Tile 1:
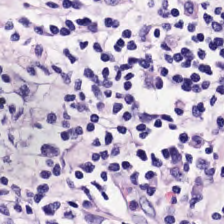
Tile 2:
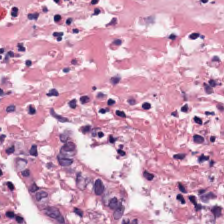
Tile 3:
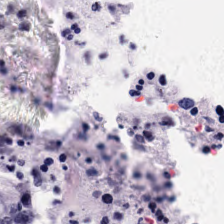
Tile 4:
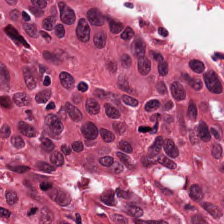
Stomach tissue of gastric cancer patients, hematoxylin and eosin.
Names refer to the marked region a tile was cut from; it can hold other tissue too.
Tile 1: lymphocyte aggregate.
Tile 2: debris.
Tile 3: debris.
Tile 4: tumor epithelium.